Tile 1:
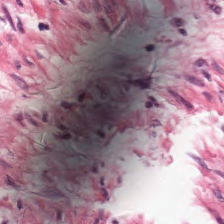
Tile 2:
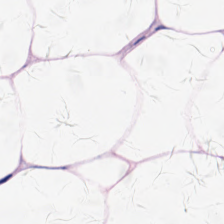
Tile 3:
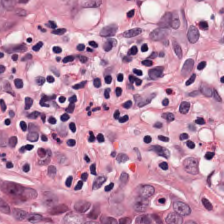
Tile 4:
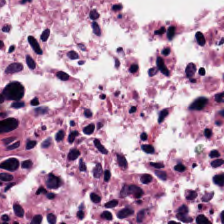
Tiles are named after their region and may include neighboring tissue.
H&E tiles of stomach tissue.
Tile 1: muscle.
Tile 2: adipose tissue.
Tile 3: lymphocyte aggregate.
Tile 4: debris.